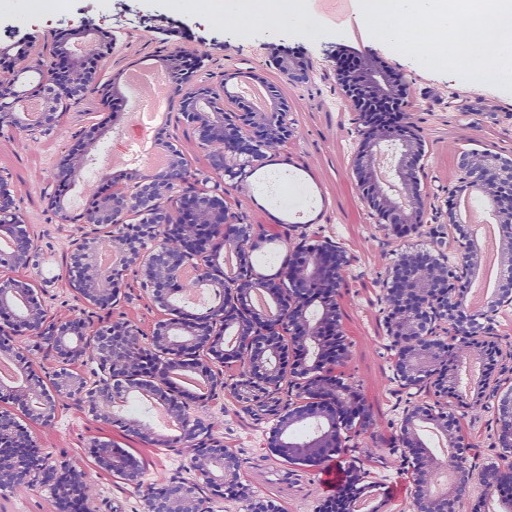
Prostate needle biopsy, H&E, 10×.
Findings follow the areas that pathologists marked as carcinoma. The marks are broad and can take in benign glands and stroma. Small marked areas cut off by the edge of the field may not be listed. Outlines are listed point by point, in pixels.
Adenocarcinoma of the prostate, Gleason pattern 3 in nearly all of the tissue.
Pattern 3:
0,45 0,511 511,511 511,150 183,63 153,27